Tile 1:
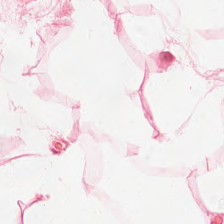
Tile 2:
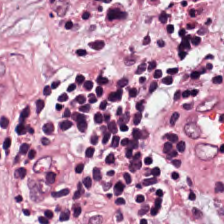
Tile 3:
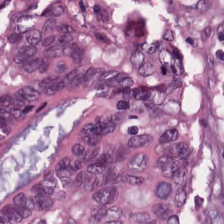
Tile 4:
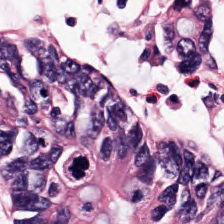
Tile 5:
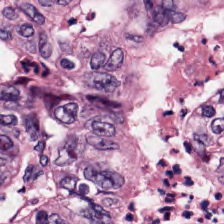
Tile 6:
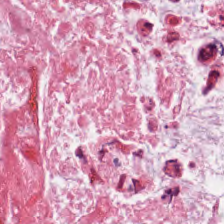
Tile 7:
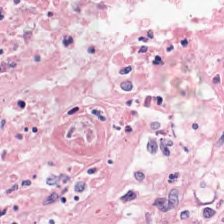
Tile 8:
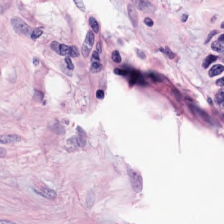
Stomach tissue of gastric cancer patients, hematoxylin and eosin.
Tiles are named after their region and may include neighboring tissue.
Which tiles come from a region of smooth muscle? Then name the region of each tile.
None of them.
Tile 1: adipose tissue.
Tile 2: lymphocyte aggregate.
Tile 3: tumor epithelium.
Tile 4: tumor epithelium.
Tile 5: tumor epithelium.
Tile 6: debris.
Tile 7: debris.
Tile 8: stroma.